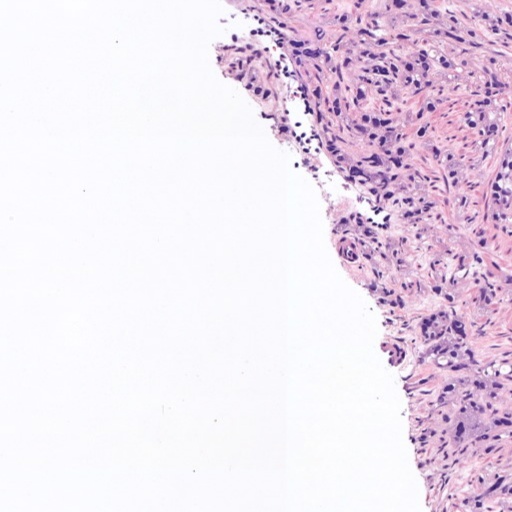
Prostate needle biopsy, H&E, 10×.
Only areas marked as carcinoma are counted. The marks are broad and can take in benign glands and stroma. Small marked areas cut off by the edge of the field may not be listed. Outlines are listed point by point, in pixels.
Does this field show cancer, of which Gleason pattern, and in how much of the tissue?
Yes: adenocarcinoma, Gleason pattern 5.
Pattern 5 in nearly all of the tissue.
Pattern 5:
(222, 0) (246, 30) (213, 62) (322, 190) (427, 505) (511, 511) (511, 0)